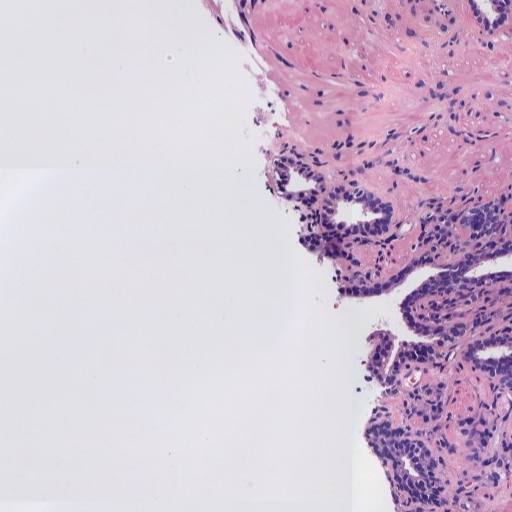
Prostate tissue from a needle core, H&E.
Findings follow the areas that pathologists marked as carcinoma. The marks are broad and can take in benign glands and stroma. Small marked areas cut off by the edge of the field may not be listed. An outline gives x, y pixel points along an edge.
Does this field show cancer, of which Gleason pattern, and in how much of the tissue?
Benign prostatic tissue; no carcinoma.